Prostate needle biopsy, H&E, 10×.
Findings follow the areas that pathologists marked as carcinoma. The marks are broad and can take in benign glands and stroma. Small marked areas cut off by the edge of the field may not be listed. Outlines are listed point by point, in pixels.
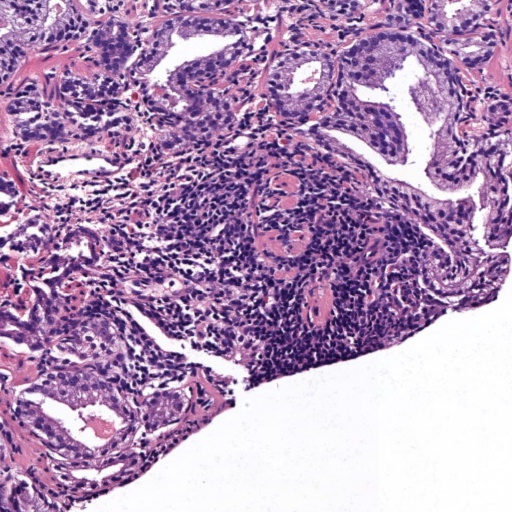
Adenocarcinoma of the prostate, Gleason pattern 3 in under 5% of the tissue.
Pattern 3:
429,0 423,17 438,36 441,51 475,67 487,62 501,47 500,34 480,24 492,13 495,0